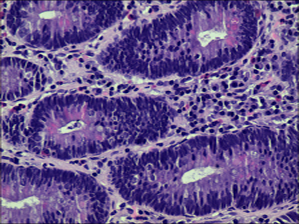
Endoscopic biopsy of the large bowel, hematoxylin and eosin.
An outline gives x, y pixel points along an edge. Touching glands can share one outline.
Epithelium:
(0, 58) (0, 100) (12, 99) (15, 95) (25, 95) (34, 88) (38, 89) (44, 83) (45, 77) (37, 65) (20, 58)
(0, 121) (14, 143) (24, 141) (36, 153) (68, 159) (155, 140) (167, 133) (176, 112) (163, 97) (107, 100) (54, 93) (37, 102) (29, 126) (21, 115)
(0, 163) (0, 223) (106, 221) (109, 200) (91, 175)
(7, 25) (12, 34) (19, 33) (26, 45) (53, 49) (84, 41) (109, 26) (120, 15) (122, 2) (14, 0)
(253, 9) (248, 0) (187, 0) (174, 14) (131, 28) (107, 48) (103, 64) (112, 71) (157, 78) (173, 72) (198, 75) (232, 63) (255, 39)
(298, 124) (194, 136) (152, 149) (137, 164) (131, 157) (109, 161) (112, 182) (128, 204) (144, 202) (165, 214) (226, 205) (253, 211) (298, 193)
(298, 52) (291, 59) (282, 62) (282, 80) (287, 81) (291, 85) (298, 79)
This is low-grade intraepithelial neoplasia.